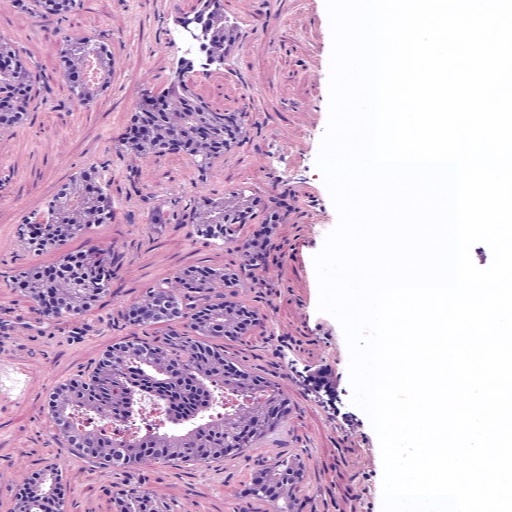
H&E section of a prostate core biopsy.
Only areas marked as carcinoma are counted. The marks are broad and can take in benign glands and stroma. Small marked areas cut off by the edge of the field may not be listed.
Adenocarcinoma of the prostate, Gleason pattern 4 in about 35% of the tissue.